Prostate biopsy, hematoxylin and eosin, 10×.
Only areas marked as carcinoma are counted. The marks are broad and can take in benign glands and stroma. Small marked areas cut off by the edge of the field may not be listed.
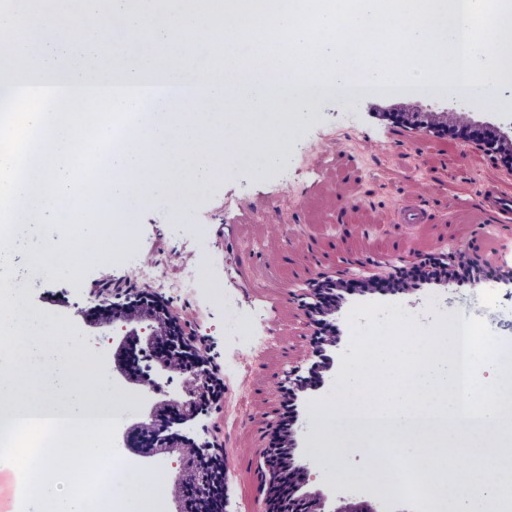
Benign prostatic tissue; no carcinoma.